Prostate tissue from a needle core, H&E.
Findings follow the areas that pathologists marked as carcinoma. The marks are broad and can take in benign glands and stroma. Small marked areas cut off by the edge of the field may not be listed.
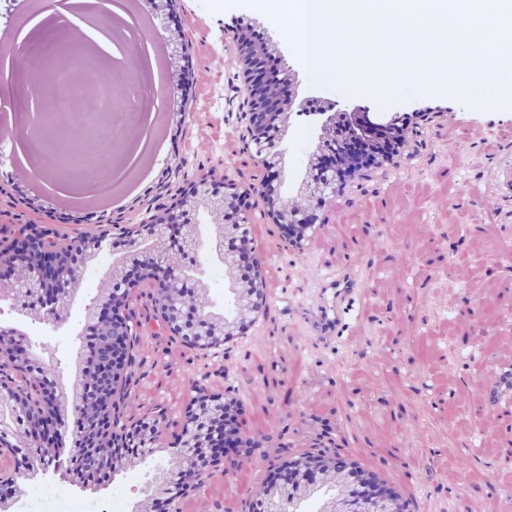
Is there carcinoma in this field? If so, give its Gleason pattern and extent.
No carcinoma. Benign prostate.